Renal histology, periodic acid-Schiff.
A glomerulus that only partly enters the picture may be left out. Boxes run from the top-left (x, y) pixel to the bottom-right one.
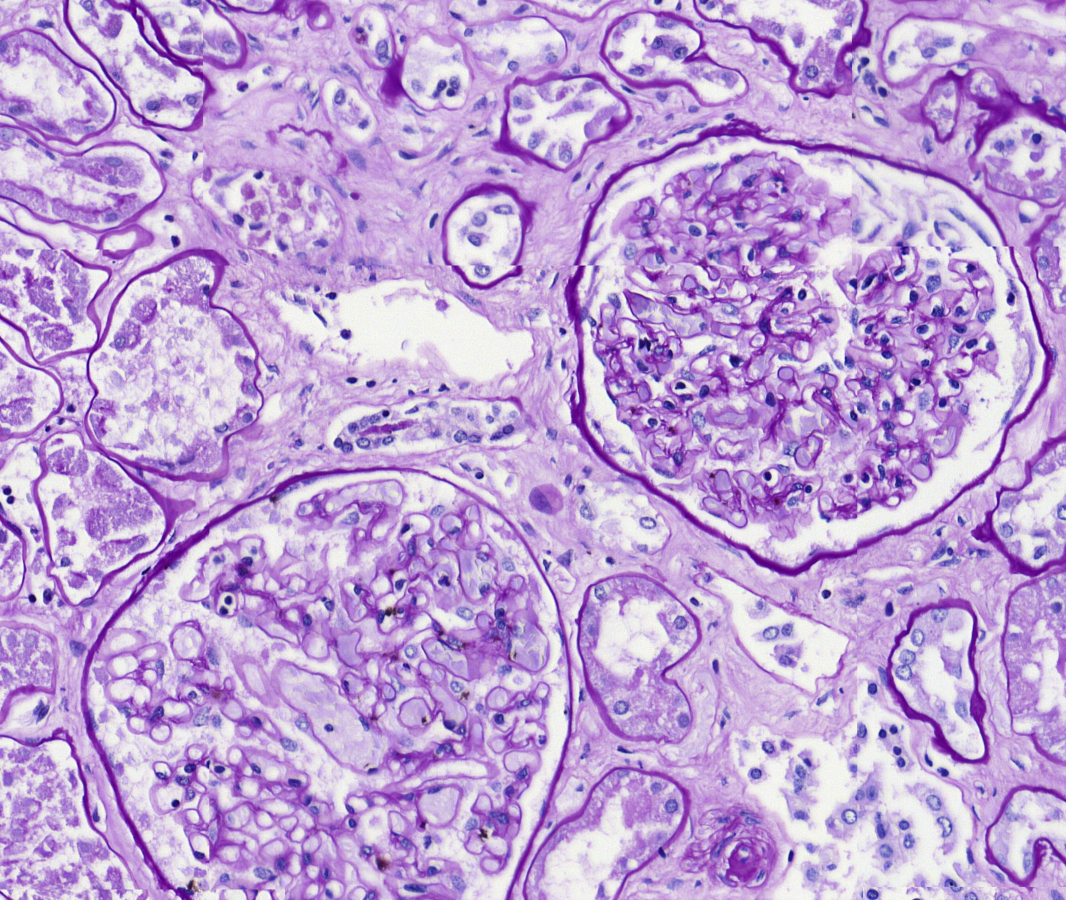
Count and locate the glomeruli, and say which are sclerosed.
2 glomeruli, none sclerotic.
Non-sclerosed:
- (76, 445) to (555, 899) (cut by the edge)
- (548, 129) to (1054, 566)